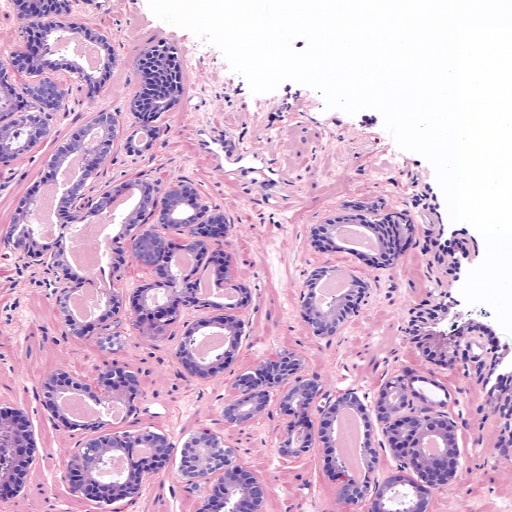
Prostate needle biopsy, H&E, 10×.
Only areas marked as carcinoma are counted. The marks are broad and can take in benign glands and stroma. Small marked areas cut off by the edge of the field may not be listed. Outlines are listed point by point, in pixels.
Diagnosis: prostatic adenocarcinoma
Gleason pattern 3: about 40% of the tissue
Pattern 3:
0,0 0,162 11,165 43,147 57,127 36,113 19,89 21,80 36,71 51,71 99,88 99,95 116,71 119,51 82,23 14,24
1,232 8,253 23,267 53,262 59,312 92,351 107,323 119,315 133,331 134,346 89,387 59,358 43,368 40,396 58,427 82,438 138,422 143,413 139,399 169,374 185,369 205,381 214,379 255,337 287,332 327,338 342,330 366,306 372,285 400,264 389,215 329,213 311,226 317,267 292,288 257,299 241,279 228,277 238,264 234,246 216,245 188,232 208,210 200,188 191,182 176,181 157,190 145,176 133,176 80,211 82,190 103,163 131,164 152,154 165,138 164,128 154,122 120,137 118,116 109,105 88,112 61,139 36,182 12,206
453,391 440,381 396,371 380,382 372,404 344,390 316,416 311,409 320,391 317,376 299,382 282,399 263,390 239,396 224,407 222,417 241,432 244,455 217,476 207,499 192,511 264,511 267,494 259,463 263,458 297,456 320,447 326,448 323,466 328,474 349,478 346,504 373,504 376,511 424,511 434,490 453,482 463,471 462,423 447,411